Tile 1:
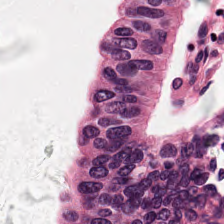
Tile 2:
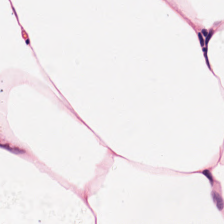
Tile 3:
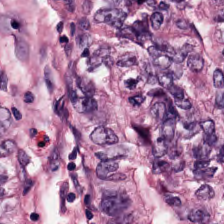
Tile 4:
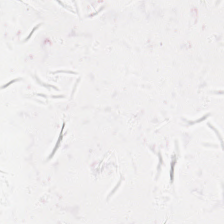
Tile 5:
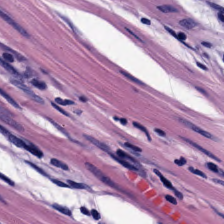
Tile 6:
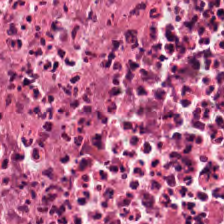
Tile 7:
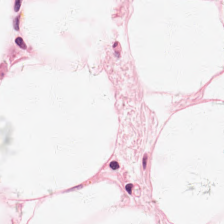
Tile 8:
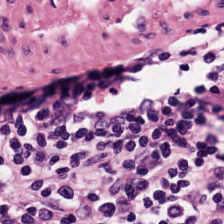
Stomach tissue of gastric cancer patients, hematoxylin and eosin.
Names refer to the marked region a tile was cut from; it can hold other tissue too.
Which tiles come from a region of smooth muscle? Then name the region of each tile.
Tile 5.
Tile 1: tumor epithelium.
Tile 2: adipose tissue.
Tile 3: tumor epithelium.
Tile 4: mucin.
Tile 5: smooth muscle.
Tile 6: debris.
Tile 7: adipose tissue.
Tile 8: lymphocyte aggregate.